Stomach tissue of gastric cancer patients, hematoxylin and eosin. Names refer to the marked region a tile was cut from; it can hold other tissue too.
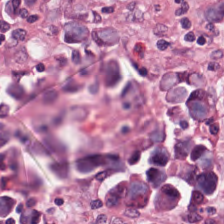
Tissue type: tumor epithelium.
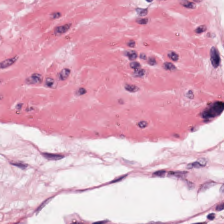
Tissue type: smooth muscle.
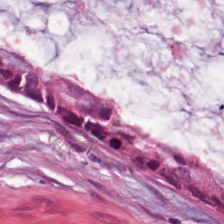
Tissue type: mucin.
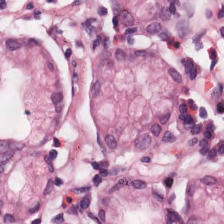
Tissue type: normal gastric mucosa.
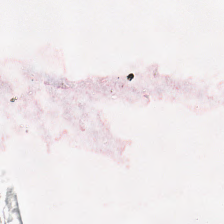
Tissue type: mucin.
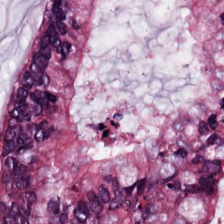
Tissue type: tumor epithelium.
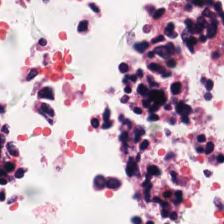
Tissue type: debris.
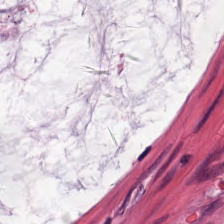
Tissue type: mucin.